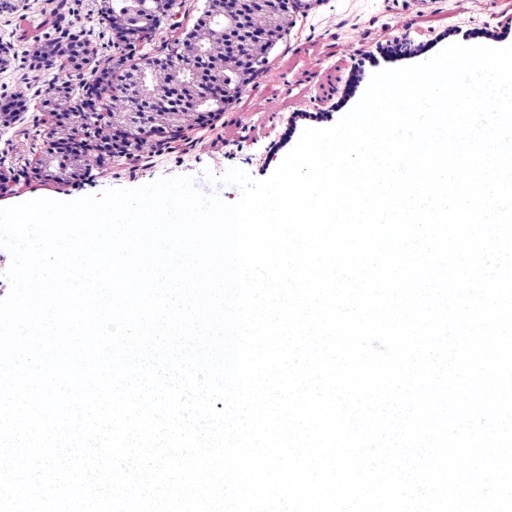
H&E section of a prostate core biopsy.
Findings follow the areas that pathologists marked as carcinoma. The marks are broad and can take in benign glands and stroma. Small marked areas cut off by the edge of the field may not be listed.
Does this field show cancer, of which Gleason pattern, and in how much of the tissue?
Yes: adenocarcinoma of the prostate, Gleason pattern 4.
Pattern 4 in about 70% of the tissue.